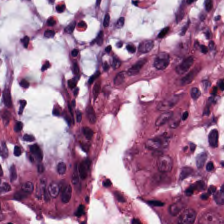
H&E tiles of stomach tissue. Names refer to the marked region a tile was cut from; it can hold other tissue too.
Tissue class: tumor epithelium.
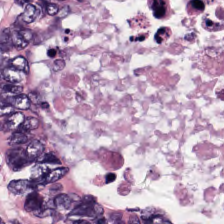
Tissue class: debris.